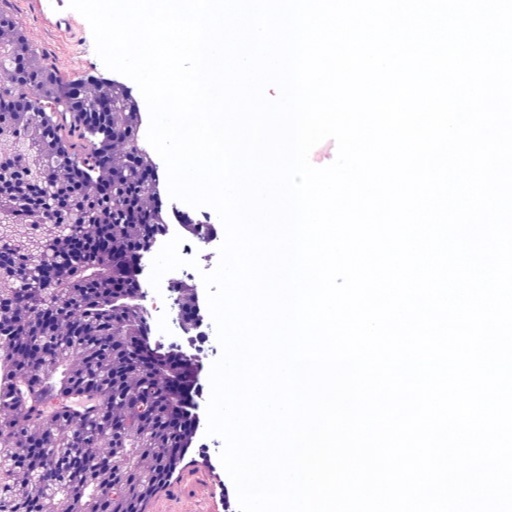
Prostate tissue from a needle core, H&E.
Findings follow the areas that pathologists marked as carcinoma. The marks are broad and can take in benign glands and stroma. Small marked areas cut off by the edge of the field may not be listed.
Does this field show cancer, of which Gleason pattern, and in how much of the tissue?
Yes: prostatic adenocarcinoma, Gleason pattern 4.
Pattern 4 in about 85% of the tissue.
Cribriform pattern: absent.